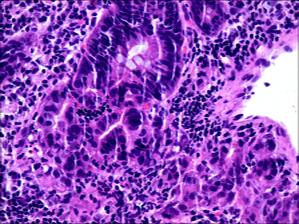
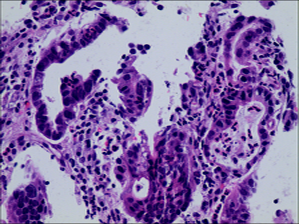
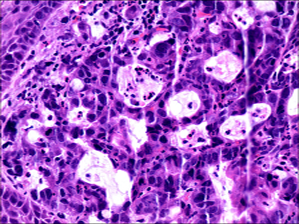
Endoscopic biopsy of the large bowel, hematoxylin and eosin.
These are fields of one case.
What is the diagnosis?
Colorectal adenocarcinoma.